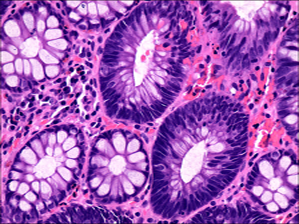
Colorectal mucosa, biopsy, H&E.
This is low-grade intraepithelial neoplasia.